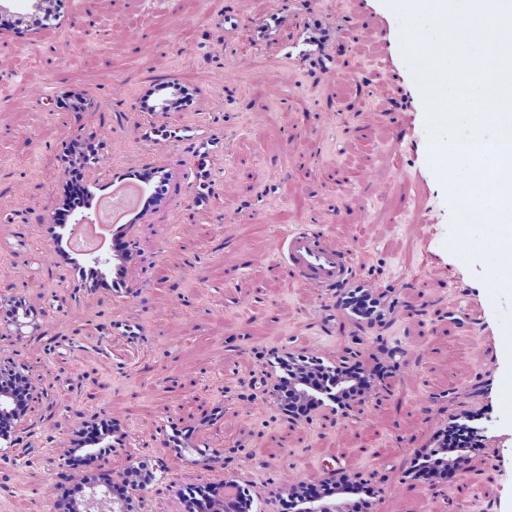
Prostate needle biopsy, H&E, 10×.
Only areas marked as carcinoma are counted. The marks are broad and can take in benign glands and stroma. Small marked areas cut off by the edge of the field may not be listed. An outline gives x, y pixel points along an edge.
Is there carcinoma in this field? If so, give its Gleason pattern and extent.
No carcinoma. Benign prostate.